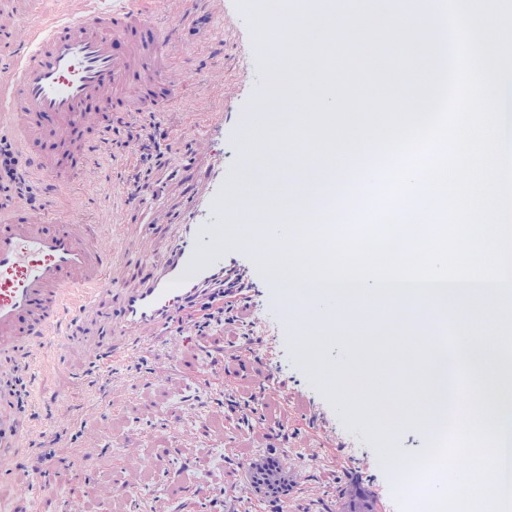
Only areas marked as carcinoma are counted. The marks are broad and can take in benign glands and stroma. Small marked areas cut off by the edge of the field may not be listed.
H&E section of a prostate core biopsy.
Adenocarcinoma of the prostate, Gleason pattern 4 in under 5% of the tissue.
Cribriform pattern: absent.